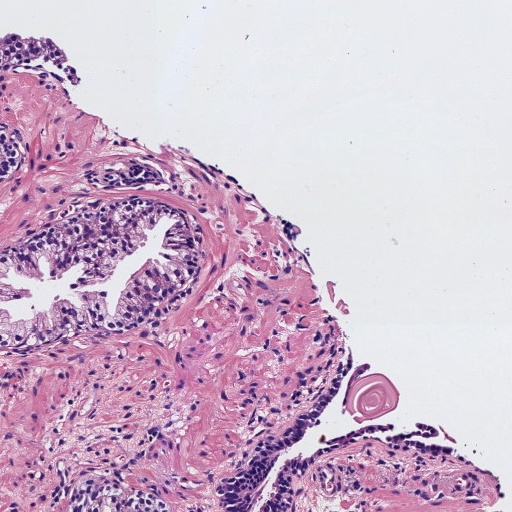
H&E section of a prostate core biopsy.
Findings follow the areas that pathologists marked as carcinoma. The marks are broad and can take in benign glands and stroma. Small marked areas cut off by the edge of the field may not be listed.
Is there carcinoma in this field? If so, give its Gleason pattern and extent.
No carcinoma. Benign prostate.